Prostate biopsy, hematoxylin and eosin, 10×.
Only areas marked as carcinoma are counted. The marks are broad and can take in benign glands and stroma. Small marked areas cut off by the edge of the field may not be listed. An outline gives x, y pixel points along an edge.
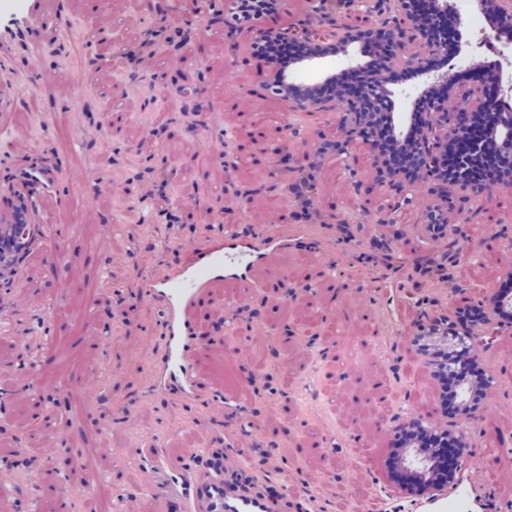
Benign prostatic tissue; no carcinoma.